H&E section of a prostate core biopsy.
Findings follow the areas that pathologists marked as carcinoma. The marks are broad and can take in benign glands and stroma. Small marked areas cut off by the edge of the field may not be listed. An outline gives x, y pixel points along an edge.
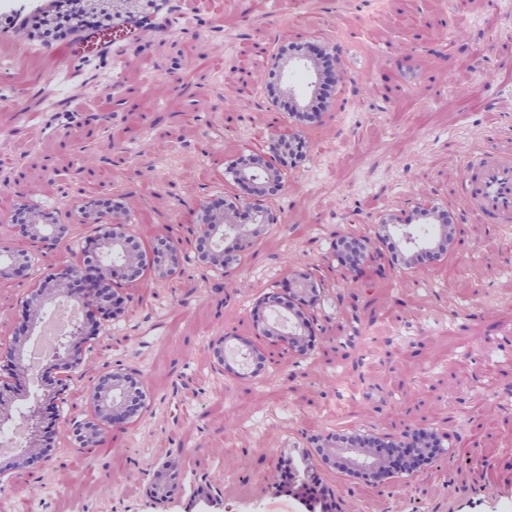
Prostatic adenocarcinoma, Gleason pattern 3 in about 40% of the tissue.
Pattern 3:
511,44 496,72 506,103 488,114 447,171 409,202 367,217 348,244 332,253 296,255 268,285 248,292 241,288 244,267 277,239 285,198 316,162 323,123 348,77 348,51 333,27 273,32 256,53 248,93 261,119 277,126 257,147 236,146 210,160 215,183 196,199 195,216 177,236 185,275 222,283 220,305 195,350 150,372 121,372 156,279 156,235 148,217 89,220 45,187 8,203 0,218 0,290 13,294 0,325 0,502 56,452 77,465 107,462 113,440 127,439 197,383 212,387 153,445 129,492 135,510 175,509 197,439 236,402 247,402 265,425 271,487 287,510 323,507 332,471 384,500 424,492 457,471 467,457 461,417 432,411 414,420 334,420 289,400 266,366 310,353 319,318 351,291 392,273 424,277 440,267 452,249 456,185 511,121